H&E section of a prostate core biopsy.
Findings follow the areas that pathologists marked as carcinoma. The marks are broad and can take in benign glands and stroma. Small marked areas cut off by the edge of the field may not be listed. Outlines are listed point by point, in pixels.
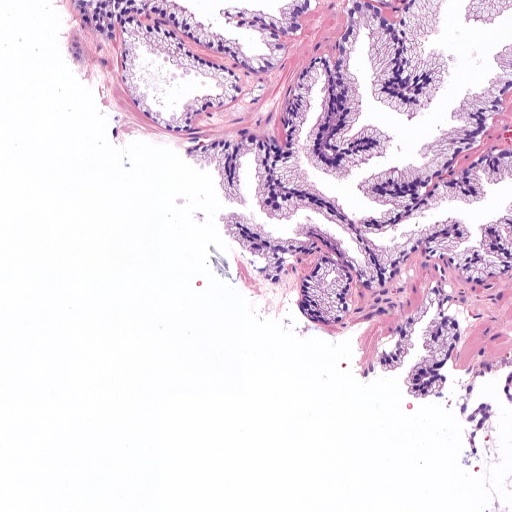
Prostatic adenocarcinoma, Gleason pattern 3 in nearly all of the tissue.
Pattern 3:
55,0 66,12 70,62 111,110 109,135 169,137 215,171 224,200 216,218 235,255 206,248 215,272 257,298 283,288 275,306 294,307 303,335 353,334 355,359 338,365 363,380 399,373 409,412 442,400 449,373 460,372 460,397 444,404 465,422 459,462 477,474 480,445 495,429 477,380 500,375 511,406 511,200 479,223 436,216 435,207 479,204 489,187 511,181 511,41 417,160 389,163 394,137 364,120 364,103 409,123 432,105 455,59 425,47 443,0 226,5 216,12 220,29 187,0